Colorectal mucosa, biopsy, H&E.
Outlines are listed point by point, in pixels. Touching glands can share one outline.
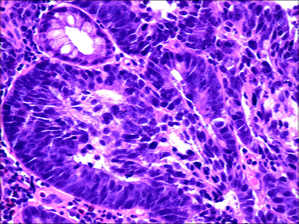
Tumor epithelium:
(4, 38) (0, 38) (0, 73) (13, 66) (15, 56) (13, 48)
(72, 0) (108, 23) (124, 52) (148, 53) (146, 71) (137, 76) (107, 64) (103, 80) (94, 69) (37, 63) (3, 102) (15, 155) (47, 183) (92, 204) (139, 205) (165, 223) (183, 223) (185, 204) (214, 223) (251, 223) (251, 189) (229, 171) (237, 154) (216, 75) (199, 56) (162, 53) (159, 43) (176, 37) (205, 50) (226, 74) (229, 115) (242, 142) (262, 158) (294, 163) (298, 53) (285, 39) (280, 6)
(22, 212) (24, 223) (72, 223) (53, 212) (46, 212) (33, 206) (26, 207)
(43, 17) (39, 25) (39, 41) (56, 58) (94, 64) (104, 62) (109, 57) (111, 42) (89, 23) (89, 17) (74, 7) (59, 7)
(266, 174) (263, 180) (265, 185) (270, 188) (267, 194) (277, 204) (274, 209) (285, 213) (290, 220) (298, 223) (298, 197) (294, 195) (285, 183) (271, 174)
Impression: adenocarcinoma.